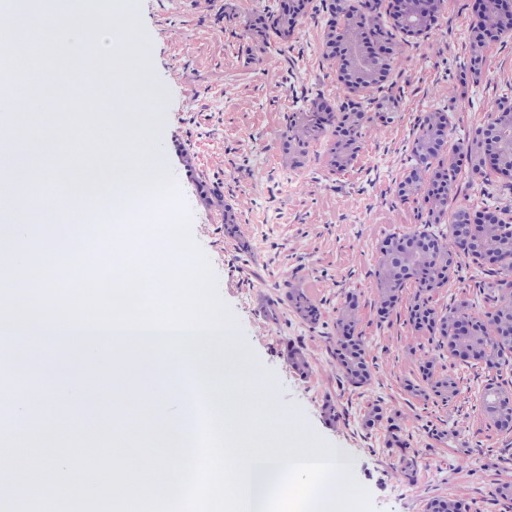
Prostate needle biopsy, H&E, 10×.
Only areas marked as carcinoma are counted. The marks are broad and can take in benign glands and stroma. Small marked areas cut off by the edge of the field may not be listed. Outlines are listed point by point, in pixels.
Adenocarcinoma, Gleason pattern 4 in about 90% of the tissue.
Pattern 4:
178,0 254,97 245,130 197,110 179,137 251,252 254,314 363,410 401,503 511,511 511,0